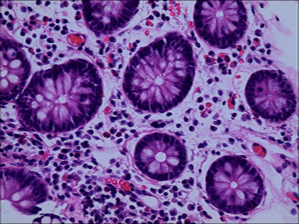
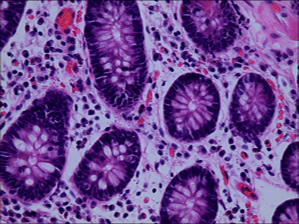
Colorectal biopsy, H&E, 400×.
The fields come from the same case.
Findings: benign colorectal glands without dysplasia.